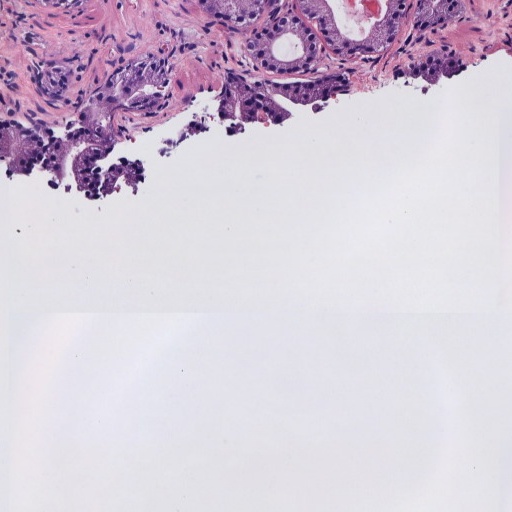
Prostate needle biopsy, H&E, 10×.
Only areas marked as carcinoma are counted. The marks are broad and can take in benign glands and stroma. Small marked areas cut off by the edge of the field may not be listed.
Prostatic adenocarcinoma, Gleason pattern 3 in about 50% of the tissue.